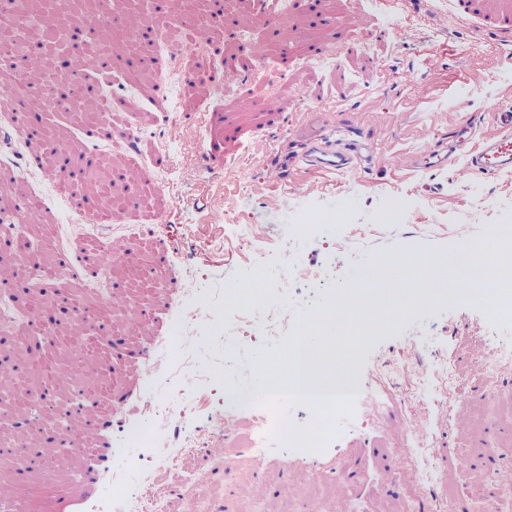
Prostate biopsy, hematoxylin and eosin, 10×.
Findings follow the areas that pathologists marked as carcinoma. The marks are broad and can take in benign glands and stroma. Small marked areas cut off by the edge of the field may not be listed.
No carcinoma. Benign prostate.